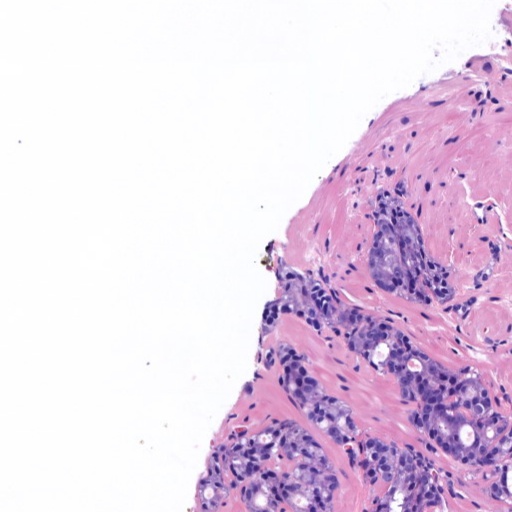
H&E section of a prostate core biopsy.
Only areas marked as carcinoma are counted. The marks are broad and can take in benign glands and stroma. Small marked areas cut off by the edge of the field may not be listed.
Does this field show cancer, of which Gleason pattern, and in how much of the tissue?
Yes: adenocarcinoma, Gleason pattern 4.
Pattern 4 in about 55% of the tissue.
Cribriform pattern: absent.